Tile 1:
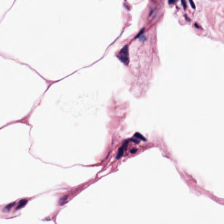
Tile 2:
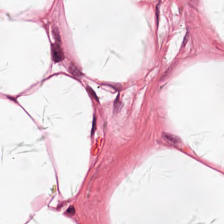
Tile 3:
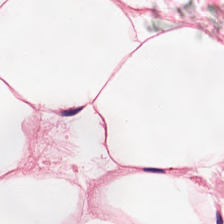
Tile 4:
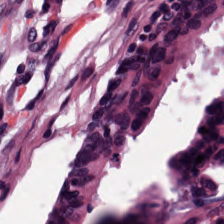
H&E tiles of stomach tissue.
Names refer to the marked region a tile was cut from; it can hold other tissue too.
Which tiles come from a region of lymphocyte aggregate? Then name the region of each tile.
None of them.
Tile 1: adipose tissue.
Tile 2: adipose tissue.
Tile 3: adipose tissue.
Tile 4: tumor epithelium.